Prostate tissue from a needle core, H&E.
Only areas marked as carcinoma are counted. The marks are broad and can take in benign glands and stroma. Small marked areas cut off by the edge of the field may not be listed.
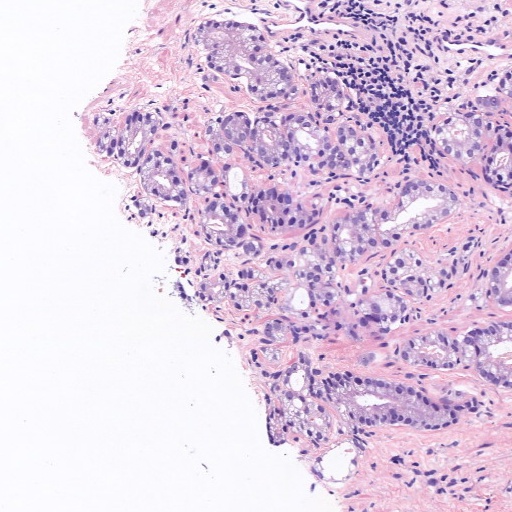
Prostatic adenocarcinoma, Gleason pattern 3 in about 75% of the tissue.